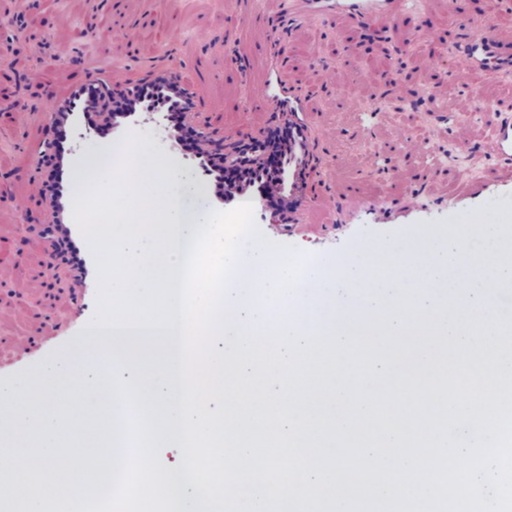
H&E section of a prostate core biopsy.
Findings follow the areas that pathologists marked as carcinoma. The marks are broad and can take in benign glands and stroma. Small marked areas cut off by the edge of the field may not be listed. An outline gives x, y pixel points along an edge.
Benign prostatic tissue; no carcinoma.